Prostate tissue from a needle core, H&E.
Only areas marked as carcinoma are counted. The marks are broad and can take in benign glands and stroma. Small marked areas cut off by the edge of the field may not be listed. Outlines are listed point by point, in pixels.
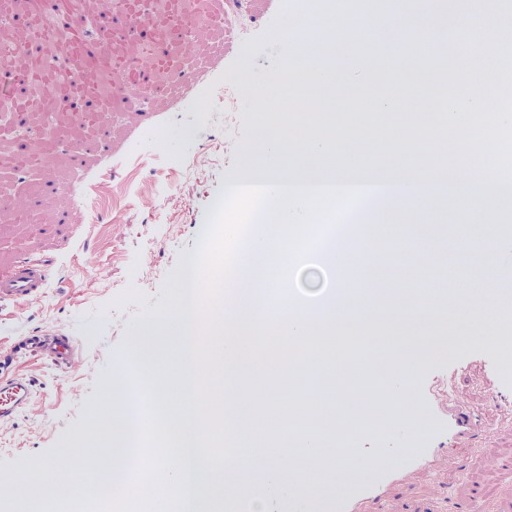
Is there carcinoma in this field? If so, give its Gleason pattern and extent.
No carcinoma. Benign prostate.